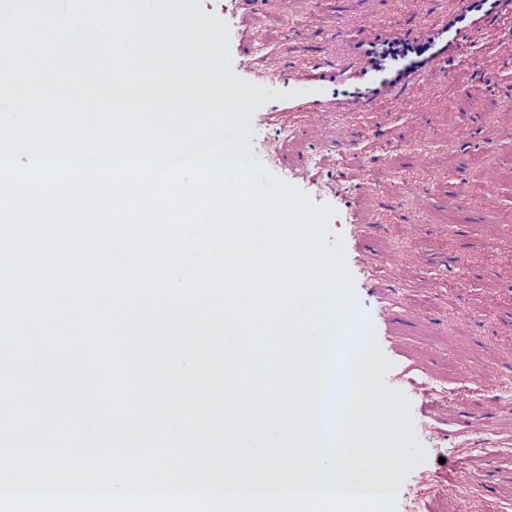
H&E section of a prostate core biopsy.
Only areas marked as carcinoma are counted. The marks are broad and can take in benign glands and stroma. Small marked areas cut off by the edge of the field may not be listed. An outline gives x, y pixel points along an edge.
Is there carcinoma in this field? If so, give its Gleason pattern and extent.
Benign prostatic tissue; no carcinoma.